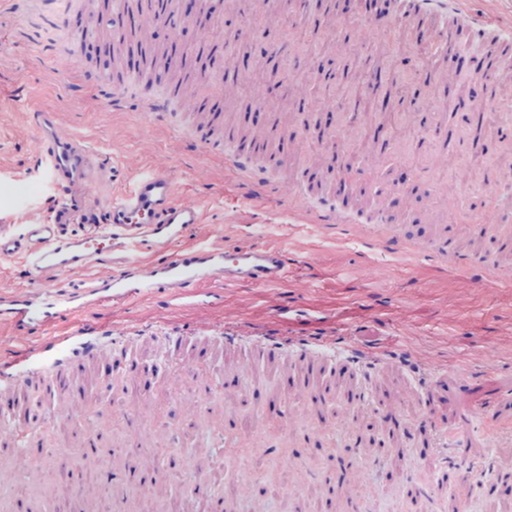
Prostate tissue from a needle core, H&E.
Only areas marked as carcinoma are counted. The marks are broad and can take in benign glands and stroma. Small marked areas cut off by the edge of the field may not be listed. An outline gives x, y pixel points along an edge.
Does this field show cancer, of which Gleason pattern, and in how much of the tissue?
Benign prostatic tissue; no carcinoma.